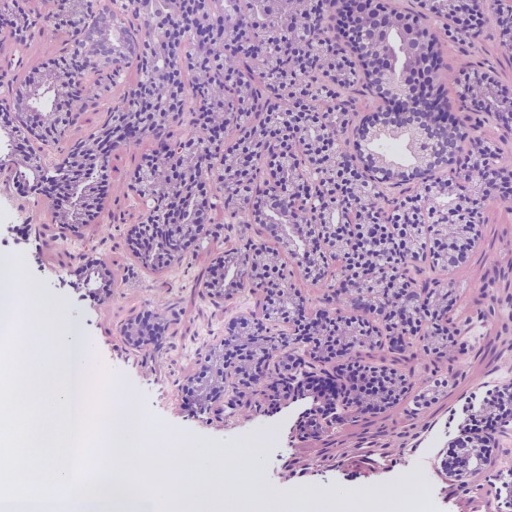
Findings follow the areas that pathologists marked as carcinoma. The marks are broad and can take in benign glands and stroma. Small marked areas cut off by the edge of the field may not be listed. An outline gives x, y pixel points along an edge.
H&E section of a prostate core biopsy.
Adenocarcinoma, Gleason pattern 4 in nearly all of the tissue.
No cribriform glands.
Pattern 4:
0,0 0,183 211,429 312,399 294,478 387,476 453,418 447,505 511,511 511,0